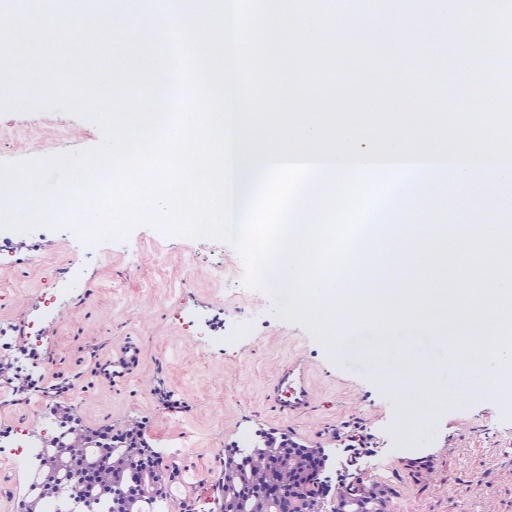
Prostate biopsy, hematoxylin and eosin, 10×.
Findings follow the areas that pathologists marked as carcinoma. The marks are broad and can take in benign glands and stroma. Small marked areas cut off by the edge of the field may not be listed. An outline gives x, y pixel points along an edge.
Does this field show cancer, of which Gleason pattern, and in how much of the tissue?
Yes: adenocarcinoma, Gleason pattern 4.
Pattern 4 in about 50% of the tissue.
Cribriform glands are present.
Pattern 4:
(0, 424) (0, 511) (40, 511) (41, 503) (51, 511) (409, 511) (439, 493) (439, 455) (389, 447) (370, 455) (370, 429) (336, 407) (263, 404) (219, 438) (178, 450) (173, 438) (148, 432) (190, 424) (203, 404) (151, 348) (73, 421)
(113, 340) (83, 335) (55, 343) (10, 343) (0, 352) (0, 416) (45, 416) (96, 386) (108, 374)